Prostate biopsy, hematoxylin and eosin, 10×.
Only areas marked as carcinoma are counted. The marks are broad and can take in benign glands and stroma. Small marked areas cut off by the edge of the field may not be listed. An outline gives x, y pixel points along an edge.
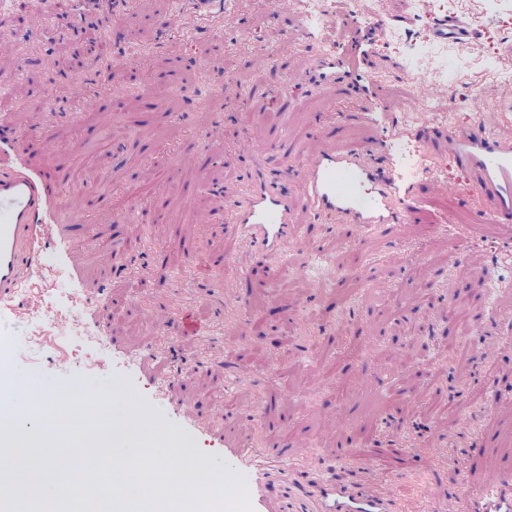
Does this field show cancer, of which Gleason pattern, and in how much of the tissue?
Benign prostatic tissue; no carcinoma.